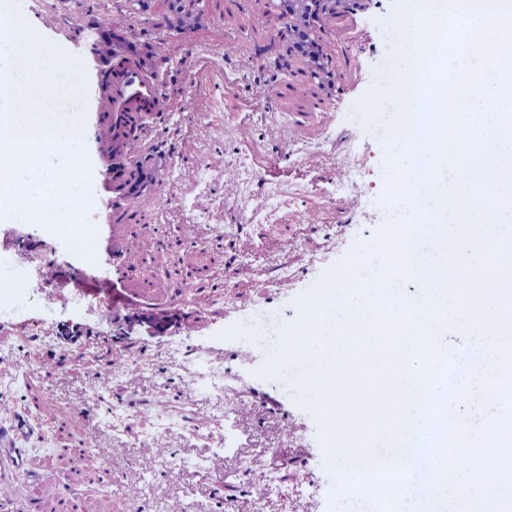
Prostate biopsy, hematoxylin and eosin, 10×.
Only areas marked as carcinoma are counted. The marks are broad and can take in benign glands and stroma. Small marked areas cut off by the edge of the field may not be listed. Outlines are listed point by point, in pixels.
Prostatic adenocarcinoma, Gleason pattern 4 in about 20% of the tissue.
Cribriform pattern: absent.
Pattern 4:
(25, 8) (116, 76) (222, 125) (293, 109) (370, 34) (368, 14) (387, 11) (386, 0) (26, 0)